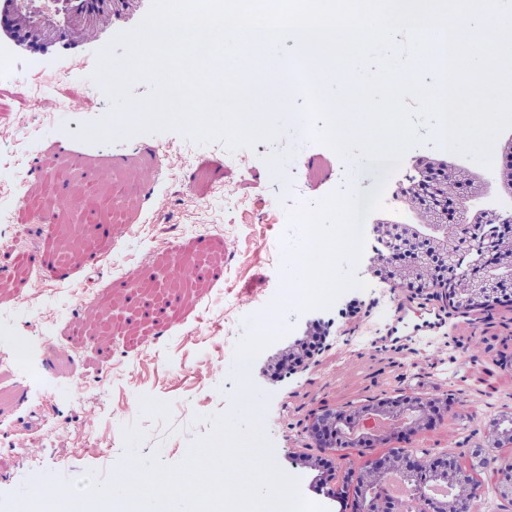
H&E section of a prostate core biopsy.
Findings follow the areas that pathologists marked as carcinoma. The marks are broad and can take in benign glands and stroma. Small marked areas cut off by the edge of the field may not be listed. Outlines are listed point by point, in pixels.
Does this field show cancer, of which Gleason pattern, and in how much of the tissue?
Yes: prostatic adenocarcinoma, Gleason pattern 3.
Pattern 3 in about 15% of the tissue.
Pattern 3:
511,405 497,407 494,420 443,453 426,452 423,441 469,413 472,397 459,388 326,407 303,423 303,439 352,454 359,467 355,511 511,511